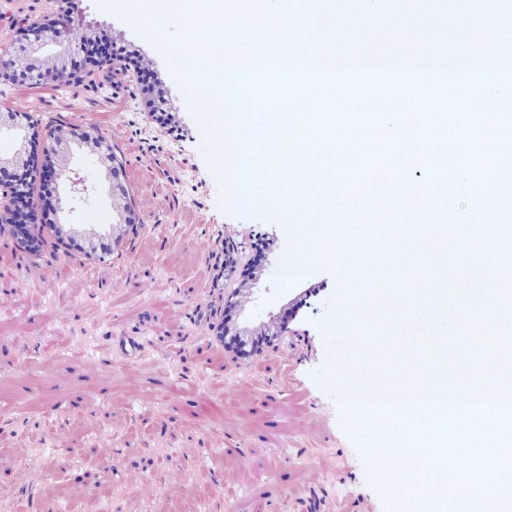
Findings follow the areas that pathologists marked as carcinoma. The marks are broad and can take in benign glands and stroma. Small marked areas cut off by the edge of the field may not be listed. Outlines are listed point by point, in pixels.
Prostate tissue from a needle core, H&E.
No carcinoma. Benign prostate.